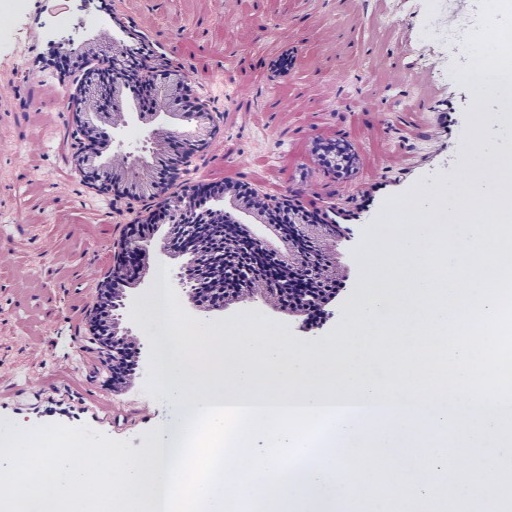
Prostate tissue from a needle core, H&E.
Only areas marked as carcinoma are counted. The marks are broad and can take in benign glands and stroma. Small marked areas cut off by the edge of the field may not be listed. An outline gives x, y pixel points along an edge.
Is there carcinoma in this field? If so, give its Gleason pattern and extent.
Benign prostatic tissue; no carcinoma.